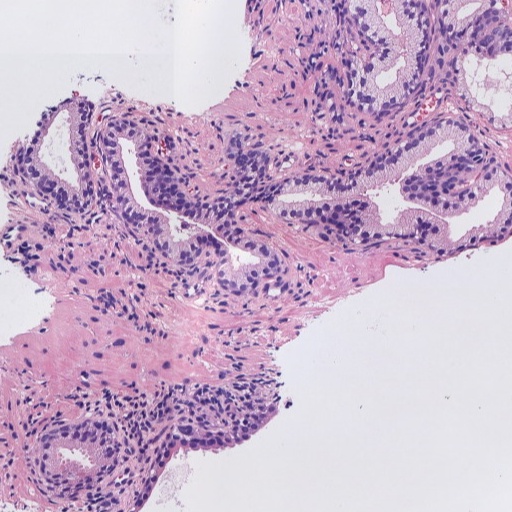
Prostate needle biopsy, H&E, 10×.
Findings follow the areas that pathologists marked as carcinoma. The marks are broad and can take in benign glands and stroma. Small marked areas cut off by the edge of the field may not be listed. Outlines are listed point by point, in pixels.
Benign prostatic tissue; no carcinoma.